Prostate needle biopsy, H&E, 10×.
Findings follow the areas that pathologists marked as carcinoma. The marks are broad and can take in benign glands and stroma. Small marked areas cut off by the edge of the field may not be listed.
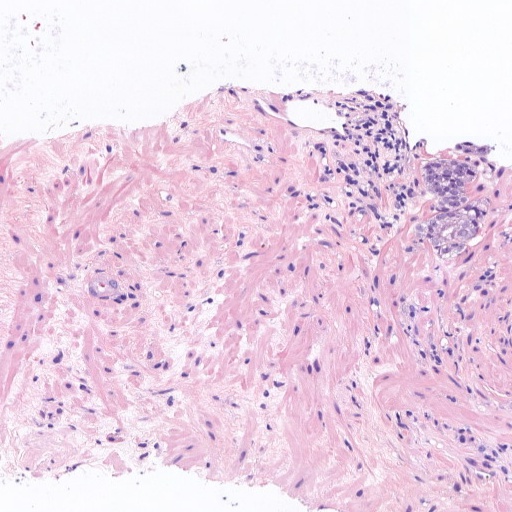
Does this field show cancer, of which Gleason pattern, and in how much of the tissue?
Yes: adenocarcinoma, Gleason pattern 3.
Pattern 3 in about 5% of the tissue.